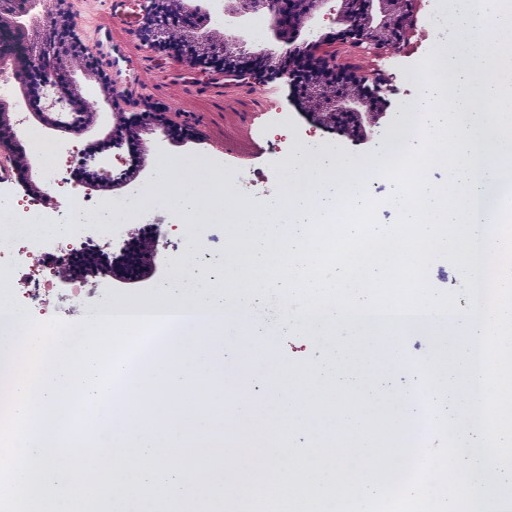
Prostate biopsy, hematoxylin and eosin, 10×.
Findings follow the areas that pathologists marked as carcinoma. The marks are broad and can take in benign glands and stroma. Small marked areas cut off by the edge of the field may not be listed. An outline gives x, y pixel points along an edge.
Benign prostatic tissue; no carcinoma.